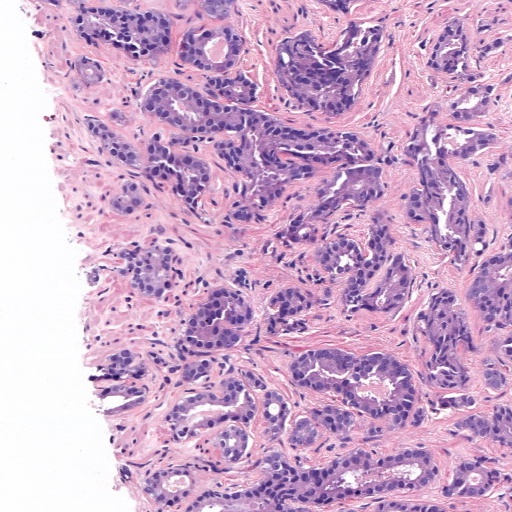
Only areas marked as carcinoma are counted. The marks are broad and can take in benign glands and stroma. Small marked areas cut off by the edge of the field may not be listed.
Prostate tissue from a needle core, H&E.
Adenocarcinoma, Gleason pattern 4 in about 20% and pattern 3 in about 5% of the tissue.